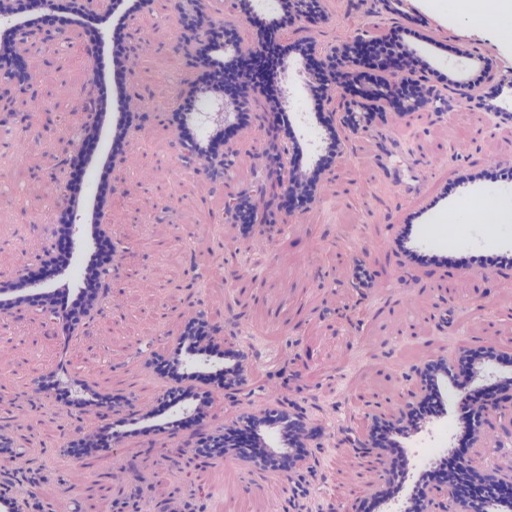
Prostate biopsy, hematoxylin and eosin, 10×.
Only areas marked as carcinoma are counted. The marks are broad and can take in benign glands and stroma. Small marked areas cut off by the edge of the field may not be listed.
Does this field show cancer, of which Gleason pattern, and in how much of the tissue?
No carcinoma. Benign prostate.